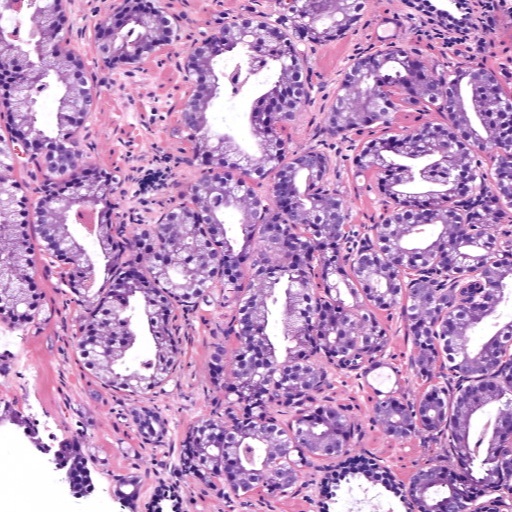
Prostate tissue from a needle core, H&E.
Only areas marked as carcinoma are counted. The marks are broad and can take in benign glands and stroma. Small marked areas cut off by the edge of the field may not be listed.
Adenocarcinoma, Gleason pattern 3 in about 40% of the tissue.